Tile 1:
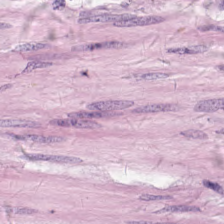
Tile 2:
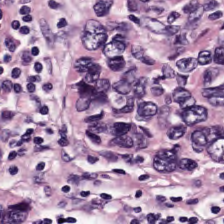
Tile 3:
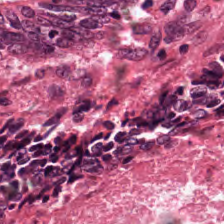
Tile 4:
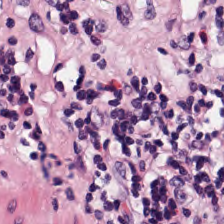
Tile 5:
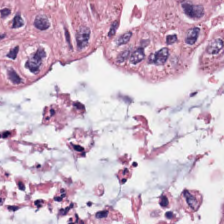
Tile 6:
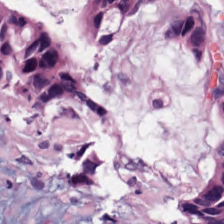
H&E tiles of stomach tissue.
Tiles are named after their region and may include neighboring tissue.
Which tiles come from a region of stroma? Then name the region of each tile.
None of them.
Tile 1: smooth muscle.
Tile 2: tumor epithelium.
Tile 3: debris.
Tile 4: lymphocyte aggregate.
Tile 5: mucin.
Tile 6: mucin.